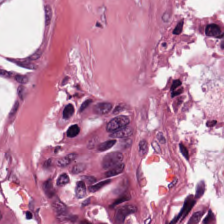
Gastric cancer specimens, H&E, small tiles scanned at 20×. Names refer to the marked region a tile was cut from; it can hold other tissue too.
Tissue type: tumor epithelium.
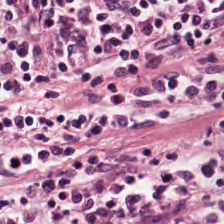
Tissue type: lymphocyte aggregate.
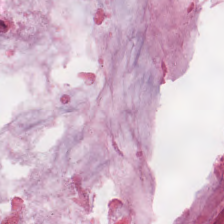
Tissue type: mucus.
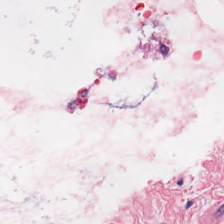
Tissue type: mucus.